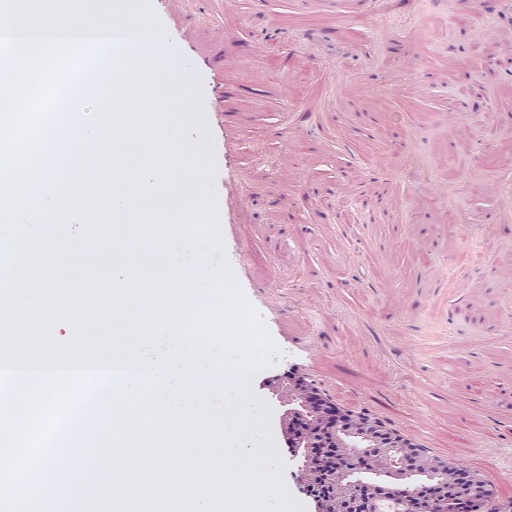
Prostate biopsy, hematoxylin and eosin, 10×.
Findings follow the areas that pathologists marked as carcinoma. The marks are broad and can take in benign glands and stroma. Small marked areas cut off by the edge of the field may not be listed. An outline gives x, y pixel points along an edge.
Prostatic adenocarcinoma, Gleason pattern 4 in about 15% of the tissue.
Pattern 4:
278,375 274,389 294,476 319,511 511,511 484,468 420,449 402,428 331,399 298,369